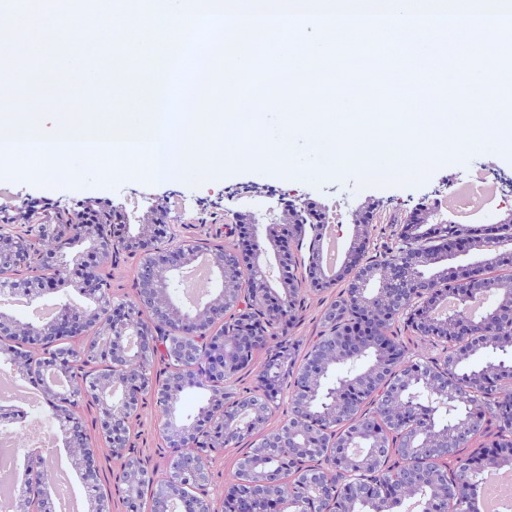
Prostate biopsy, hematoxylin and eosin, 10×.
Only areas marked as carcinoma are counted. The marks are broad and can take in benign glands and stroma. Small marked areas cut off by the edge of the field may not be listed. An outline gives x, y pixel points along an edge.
Prostatic adenocarcinoma, Gleason pattern 3 in nearly all of the tissue.
Pattern 3:
(511, 168) (361, 200) (0, 185) (0, 511) (511, 511)